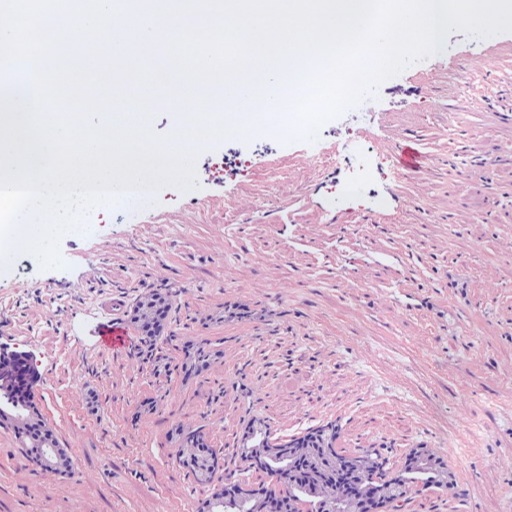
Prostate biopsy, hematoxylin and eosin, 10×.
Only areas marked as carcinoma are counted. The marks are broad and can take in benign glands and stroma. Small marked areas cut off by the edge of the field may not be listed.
Prostatic adenocarcinoma, Gleason pattern 4 in about 25% and pattern 5 in under 5% of the tissue.
Cribriform pattern: absent.